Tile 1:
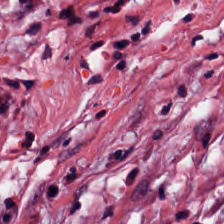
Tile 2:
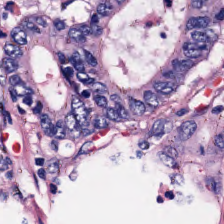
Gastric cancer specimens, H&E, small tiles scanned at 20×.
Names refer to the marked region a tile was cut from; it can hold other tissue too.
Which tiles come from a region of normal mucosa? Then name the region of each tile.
None of them.
Tile 1: stroma.
Tile 2: tumor epithelium.